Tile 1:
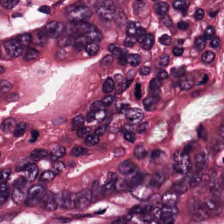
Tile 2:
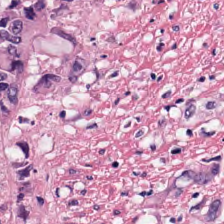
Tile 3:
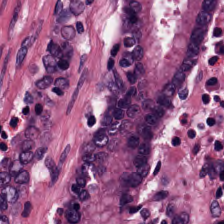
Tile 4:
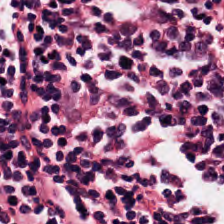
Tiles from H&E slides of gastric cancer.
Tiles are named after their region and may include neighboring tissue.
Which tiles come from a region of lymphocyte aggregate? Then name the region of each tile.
Tile 4.
Tile 1: tumor epithelium.
Tile 2: debris.
Tile 3: tumor epithelium.
Tile 4: lymphocyte aggregate.